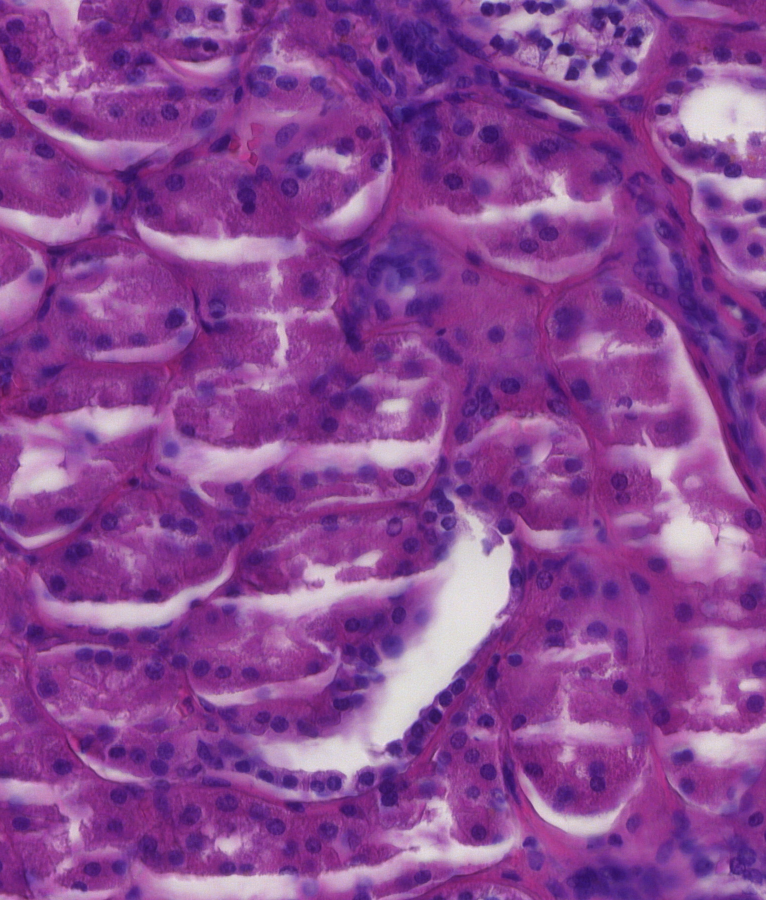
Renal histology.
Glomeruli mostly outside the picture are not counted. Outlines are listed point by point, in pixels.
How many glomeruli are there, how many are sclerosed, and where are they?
No glomeruli in this field.